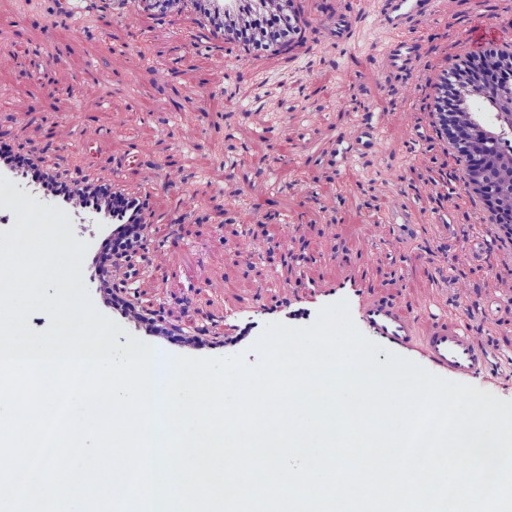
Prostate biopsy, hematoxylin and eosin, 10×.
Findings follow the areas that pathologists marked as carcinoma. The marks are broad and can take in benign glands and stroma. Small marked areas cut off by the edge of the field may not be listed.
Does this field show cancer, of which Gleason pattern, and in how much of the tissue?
Benign prostatic tissue; no carcinoma.